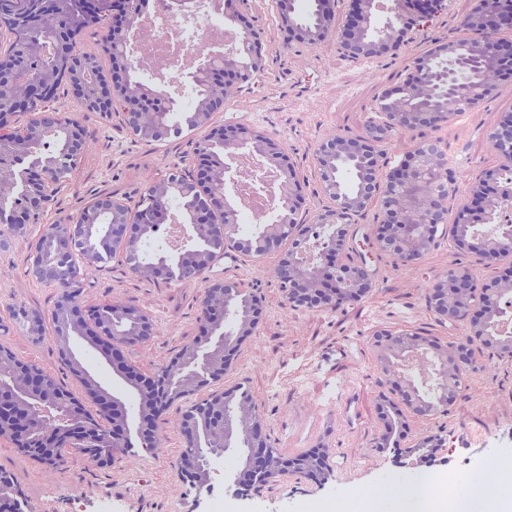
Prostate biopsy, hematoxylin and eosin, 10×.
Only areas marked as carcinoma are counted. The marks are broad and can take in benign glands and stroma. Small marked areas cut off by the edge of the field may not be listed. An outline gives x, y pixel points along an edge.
Adenocarcinoma of the prostate, Gleason pattern 3 in nearly all of the tissue.
Pattern 3:
0,0 0,511 189,511 205,481 272,511 511,428 511,0